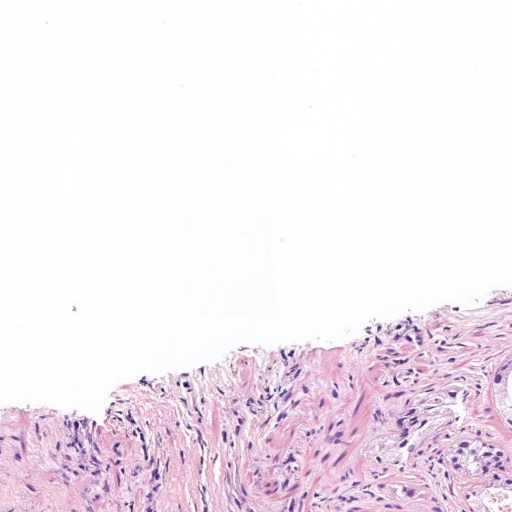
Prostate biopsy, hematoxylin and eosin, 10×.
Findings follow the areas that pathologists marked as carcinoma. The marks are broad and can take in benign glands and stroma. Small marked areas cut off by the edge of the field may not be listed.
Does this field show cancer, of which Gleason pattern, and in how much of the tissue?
Yes: adenocarcinoma of the prostate, Gleason pattern 3.
Pattern 3 in about 15% of the tissue.